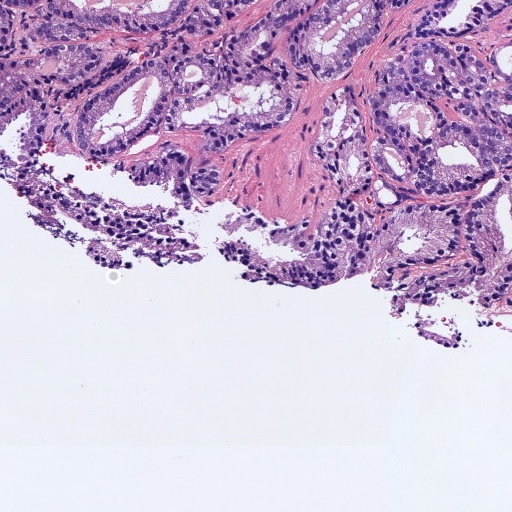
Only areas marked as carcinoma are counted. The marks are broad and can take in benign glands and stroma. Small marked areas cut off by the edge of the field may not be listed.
Prostate tissue from a needle core, H&E.
Diagnosis: prostatic adenocarcinoma
Gleason pattern 3: nearly all of the tissue